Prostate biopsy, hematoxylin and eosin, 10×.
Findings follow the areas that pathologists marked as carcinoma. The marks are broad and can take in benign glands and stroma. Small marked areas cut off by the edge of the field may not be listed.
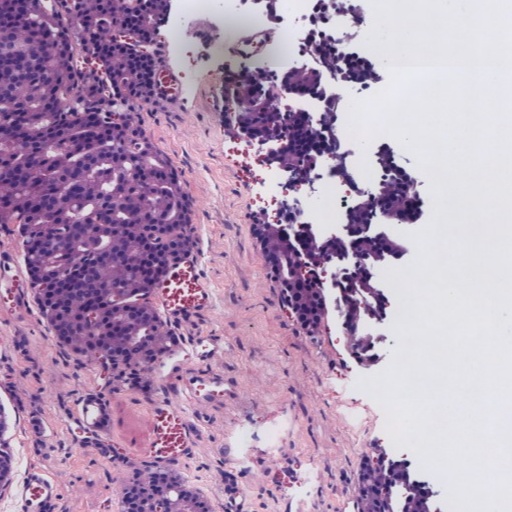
Adenocarcinoma, Gleason pattern 4 in about 35% of the tissue.
There is a cribriform component.